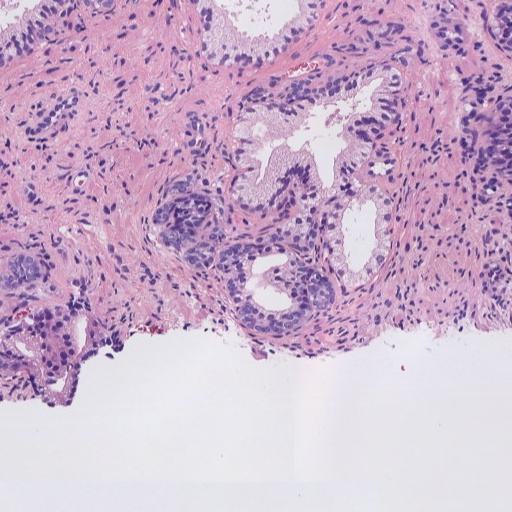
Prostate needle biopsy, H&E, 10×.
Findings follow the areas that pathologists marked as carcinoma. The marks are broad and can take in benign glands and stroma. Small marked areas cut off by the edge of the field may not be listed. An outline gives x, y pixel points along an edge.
Benign prostatic tissue; no carcinoma.